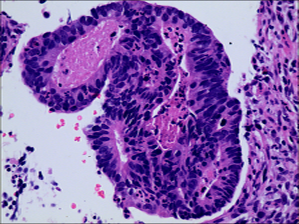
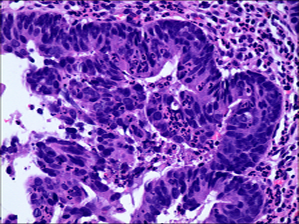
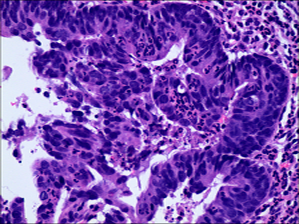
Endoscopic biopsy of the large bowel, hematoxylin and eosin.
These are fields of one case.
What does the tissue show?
Colorectal adenocarcinoma.